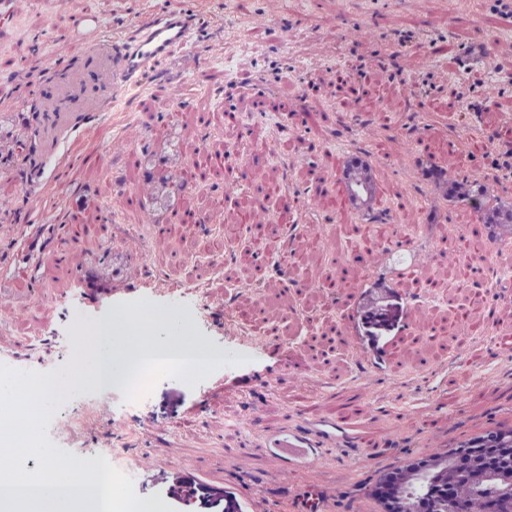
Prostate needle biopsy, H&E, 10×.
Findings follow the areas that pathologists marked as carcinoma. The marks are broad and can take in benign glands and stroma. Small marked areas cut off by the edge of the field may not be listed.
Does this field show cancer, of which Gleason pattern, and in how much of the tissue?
Yes: adenocarcinoma of the prostate, Gleason patterns 4 and 5.
Pattern 4 in about 10% and pattern 5 in under 5% of the tissue.
Cribriform pattern: absent.